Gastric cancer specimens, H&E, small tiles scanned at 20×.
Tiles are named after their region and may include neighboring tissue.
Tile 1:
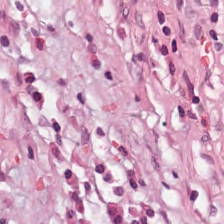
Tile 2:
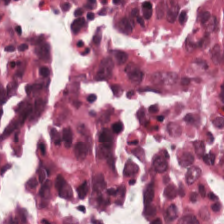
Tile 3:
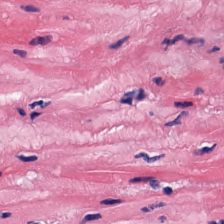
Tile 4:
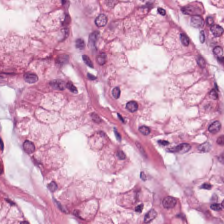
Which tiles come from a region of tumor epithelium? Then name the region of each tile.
Tile 2.
Tile 1: stroma.
Tile 2: tumor epithelium.
Tile 3: smooth muscle.
Tile 4: normal gastric mucosa.